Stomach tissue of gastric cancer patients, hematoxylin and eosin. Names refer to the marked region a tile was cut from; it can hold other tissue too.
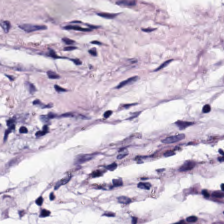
Tissue class: stroma.
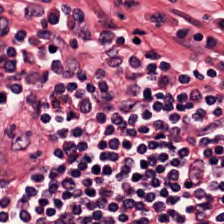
Tissue class: lymphocyte aggregate.
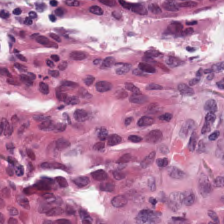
Tissue class: tumor epithelium.
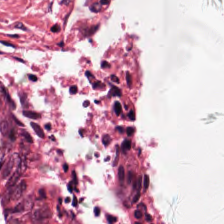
Tissue class: debris.